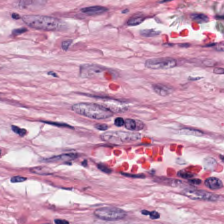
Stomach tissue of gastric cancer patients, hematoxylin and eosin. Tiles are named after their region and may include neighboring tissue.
Region of stroma.
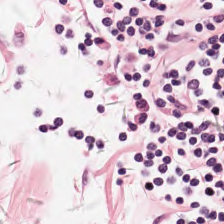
Region of lymphocyte aggregate.
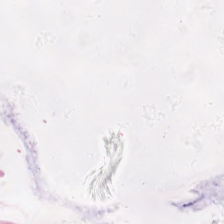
Region of mucin.
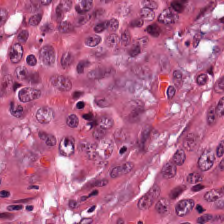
Region of tumor epithelium.